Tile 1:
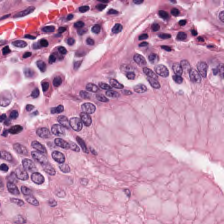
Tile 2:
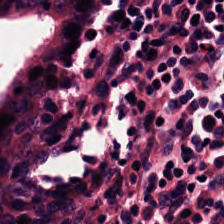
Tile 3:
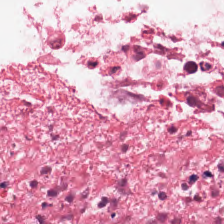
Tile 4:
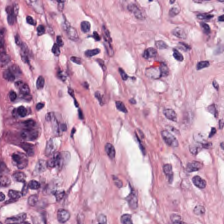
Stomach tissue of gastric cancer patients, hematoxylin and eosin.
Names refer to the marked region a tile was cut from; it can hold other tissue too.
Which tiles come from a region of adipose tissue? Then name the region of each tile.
None of them.
Tile 1: normal gastric mucosa.
Tile 2: lymphocyte aggregate.
Tile 3: debris.
Tile 4: stroma.